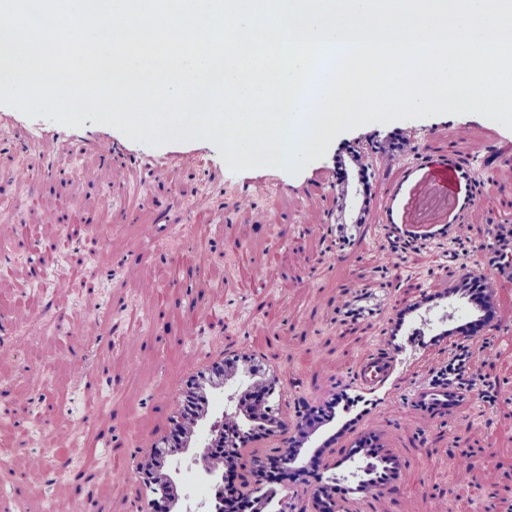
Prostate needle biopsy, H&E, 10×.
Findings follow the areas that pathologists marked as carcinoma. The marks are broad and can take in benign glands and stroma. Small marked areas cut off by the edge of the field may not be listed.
Benign prostatic tissue; no carcinoma.